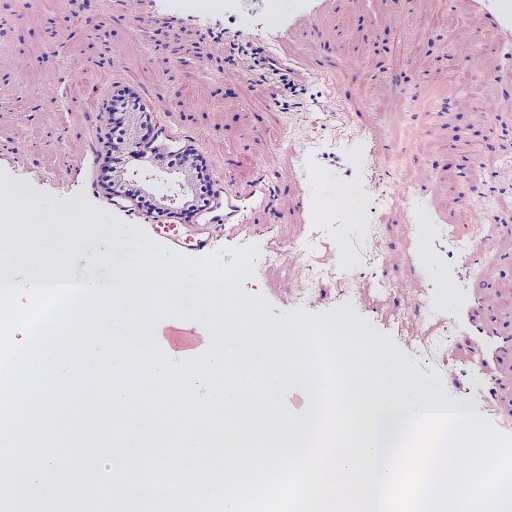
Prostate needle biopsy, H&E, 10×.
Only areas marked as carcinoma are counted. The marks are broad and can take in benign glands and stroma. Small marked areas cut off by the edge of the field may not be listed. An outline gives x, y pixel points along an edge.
Benign prostatic tissue; no carcinoma.